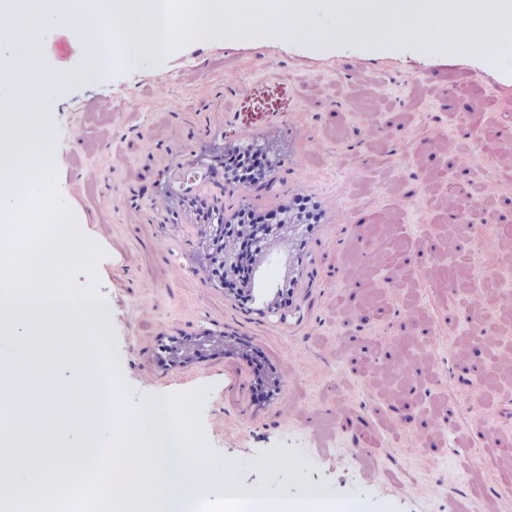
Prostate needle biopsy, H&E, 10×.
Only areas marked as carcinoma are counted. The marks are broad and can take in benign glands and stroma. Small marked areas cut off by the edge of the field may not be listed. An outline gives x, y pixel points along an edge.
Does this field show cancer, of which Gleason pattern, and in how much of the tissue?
Yes: adenocarcinoma, Gleason pattern 4.
Pattern 4 in about 20% of the tissue.
No cribriform glands.
Pattern 4:
(290, 121) (271, 128) (226, 129) (196, 151) (160, 167) (152, 178) (164, 211) (155, 230) (167, 236) (179, 233) (181, 222) (194, 239) (181, 250) (181, 258) (200, 281) (231, 297) (249, 329) (235, 329) (205, 315) (186, 315) (156, 330) (144, 349) (144, 362) (164, 375) (220, 360) (239, 363) (249, 379) (246, 408) (252, 422) (265, 416) (285, 385) (285, 378) (259, 347) (259, 328) (295, 296) (316, 228) (330, 220) (329, 210) (315, 192) (288, 195) (274, 203) (227, 203) (223, 195) (201, 191) (222, 185) (262, 197) (288, 189) (299, 148) (299, 129)